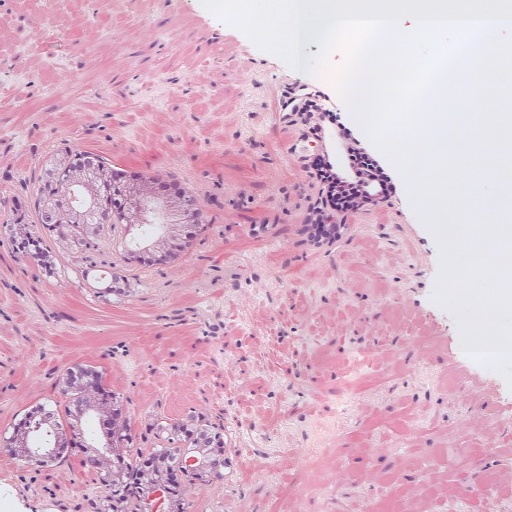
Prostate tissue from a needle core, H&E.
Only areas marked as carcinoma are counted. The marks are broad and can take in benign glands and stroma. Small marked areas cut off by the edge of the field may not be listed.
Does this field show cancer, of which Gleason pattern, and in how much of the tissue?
Yes: adenocarcinoma, Gleason patterns 4 and 3.
Pattern 4 in about 20% and pattern 3 in under 5% of the tissue.
Cribriform pattern: absent.